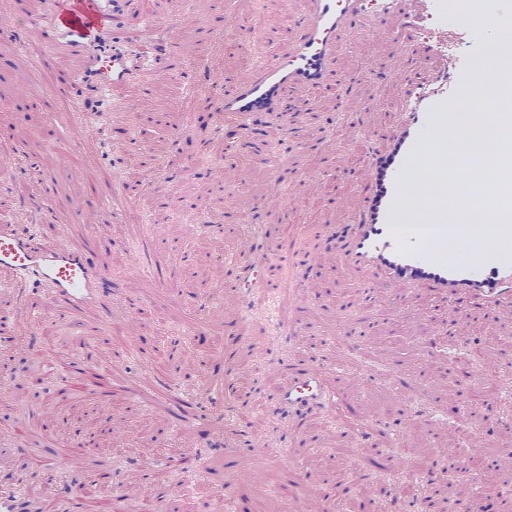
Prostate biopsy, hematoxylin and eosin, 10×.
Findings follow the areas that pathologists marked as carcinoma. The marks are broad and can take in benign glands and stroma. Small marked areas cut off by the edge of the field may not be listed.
No carcinoma. Benign prostate.